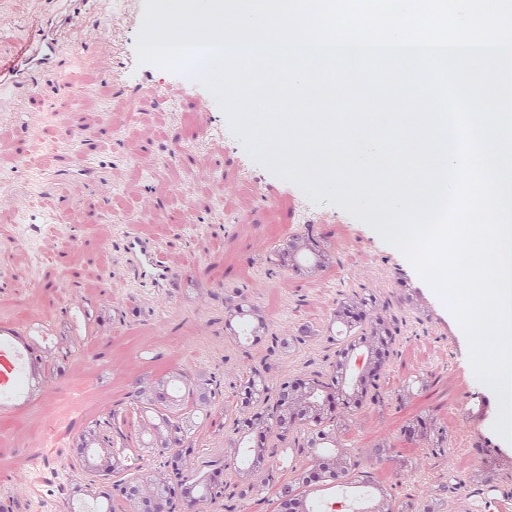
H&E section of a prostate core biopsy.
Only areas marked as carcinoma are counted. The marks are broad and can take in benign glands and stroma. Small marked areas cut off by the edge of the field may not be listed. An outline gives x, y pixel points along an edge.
Adenocarcinoma of the prostate, Gleason pattern 4 in about 45% of the tissue.
Pattern 4:
509,481 480,489 470,477 434,473 458,440 452,415 428,404 445,389 445,370 386,377 400,338 396,300 387,290 364,303 332,304 322,337 316,321 274,337 269,353 294,368 281,383 261,370 243,389 233,389 230,368 199,363 191,373 170,365 148,377 120,379 108,343 190,308 223,323 244,360 260,363 271,321 259,294 268,288 326,293 338,281 338,256 309,234 274,241 264,253 267,275 233,296 180,276 164,290 128,296 112,310 75,300 19,325 0,325 6,338 0,388 11,381 17,362 25,362 20,400 0,400 2,418 38,404 68,377 74,360 97,374 93,389 100,399 113,390 127,394 71,440 66,511 79,511 79,499 101,503 102,511 313,511 313,495 325,496 325,511 415,511 433,497 457,504 458,511 511,511